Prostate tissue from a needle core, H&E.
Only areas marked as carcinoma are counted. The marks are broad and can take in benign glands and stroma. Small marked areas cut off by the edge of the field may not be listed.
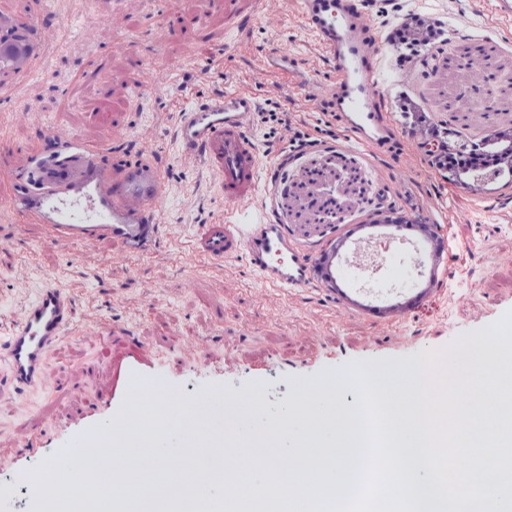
Diagnosis: adenocarcinoma
Gleason pattern 4: about 15% of the tissue